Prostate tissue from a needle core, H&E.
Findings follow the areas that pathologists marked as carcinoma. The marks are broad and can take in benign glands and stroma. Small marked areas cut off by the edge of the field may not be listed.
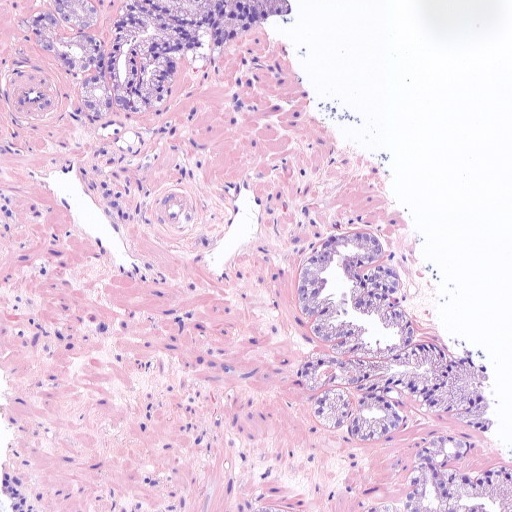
Adenocarcinoma of the prostate, Gleason pattern 3 in about 35% of the tissue.